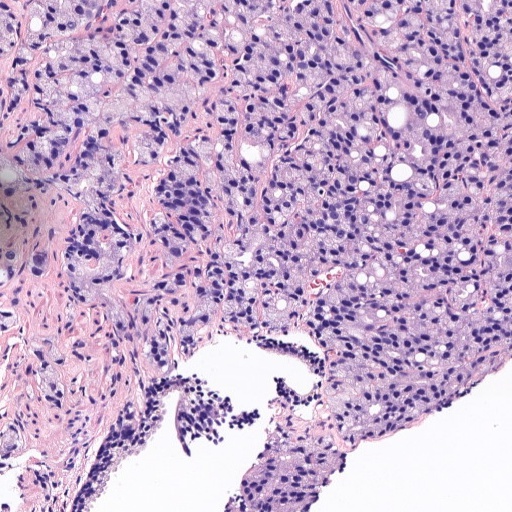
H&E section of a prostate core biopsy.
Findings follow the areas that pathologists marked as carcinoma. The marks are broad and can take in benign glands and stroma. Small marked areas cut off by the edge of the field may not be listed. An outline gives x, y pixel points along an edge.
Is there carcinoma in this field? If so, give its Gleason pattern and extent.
Yes: adenocarcinoma, Gleason pattern 4.
Pattern 4 in about 70% of the tissue.
Pattern 4:
0,0 35,63 11,172 21,196 56,185 77,206 50,250 61,306 213,237 206,292 322,347 352,443 511,345 509,0